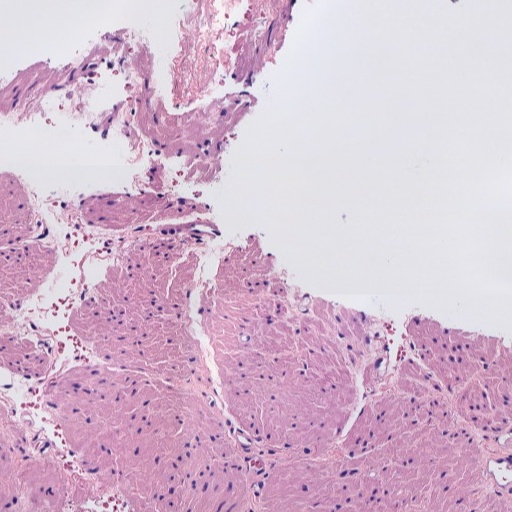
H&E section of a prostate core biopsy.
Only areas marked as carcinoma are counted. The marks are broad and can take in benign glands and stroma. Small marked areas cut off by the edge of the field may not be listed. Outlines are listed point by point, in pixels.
No carcinoma. Benign prostate.